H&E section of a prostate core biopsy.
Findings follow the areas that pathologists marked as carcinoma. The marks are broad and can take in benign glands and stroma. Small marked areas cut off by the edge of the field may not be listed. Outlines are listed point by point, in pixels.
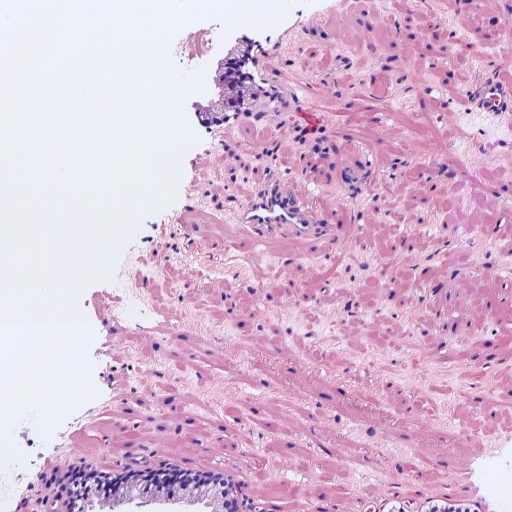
Benign prostatic tissue; no carcinoma.